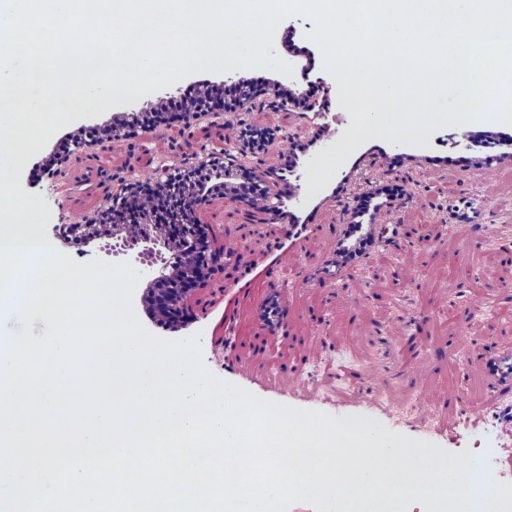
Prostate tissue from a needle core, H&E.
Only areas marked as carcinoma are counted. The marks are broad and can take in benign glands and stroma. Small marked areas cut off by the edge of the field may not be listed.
Benign prostatic tissue; no carcinoma.